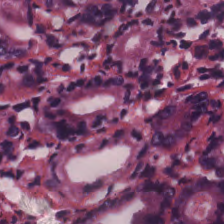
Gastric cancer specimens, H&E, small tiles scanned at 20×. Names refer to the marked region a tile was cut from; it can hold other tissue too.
Tissue class: tumor epithelium.
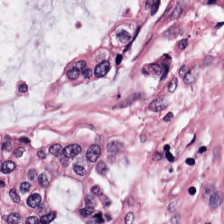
Tissue class: tumor epithelium.
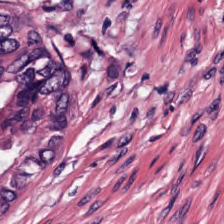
Tissue class: stroma.
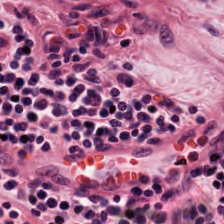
Tissue class: lymphocyte aggregate.
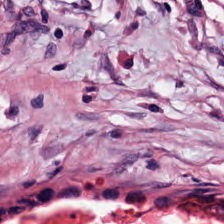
Tissue class: stroma.
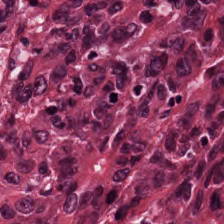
Tissue class: tumor epithelium.
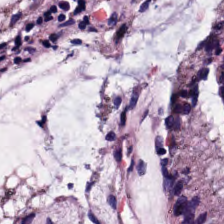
Tissue class: mucin.
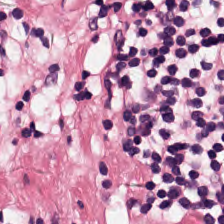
Tissue class: lymphocyte aggregate.